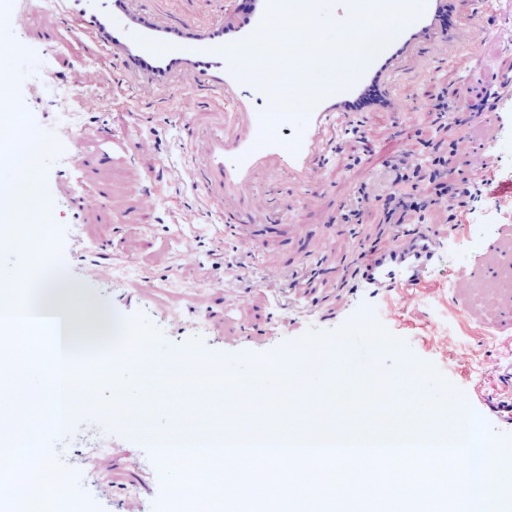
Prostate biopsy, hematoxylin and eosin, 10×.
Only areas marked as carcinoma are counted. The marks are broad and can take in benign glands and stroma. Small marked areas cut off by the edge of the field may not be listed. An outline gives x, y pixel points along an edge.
Benign prostatic tissue; no carcinoma.